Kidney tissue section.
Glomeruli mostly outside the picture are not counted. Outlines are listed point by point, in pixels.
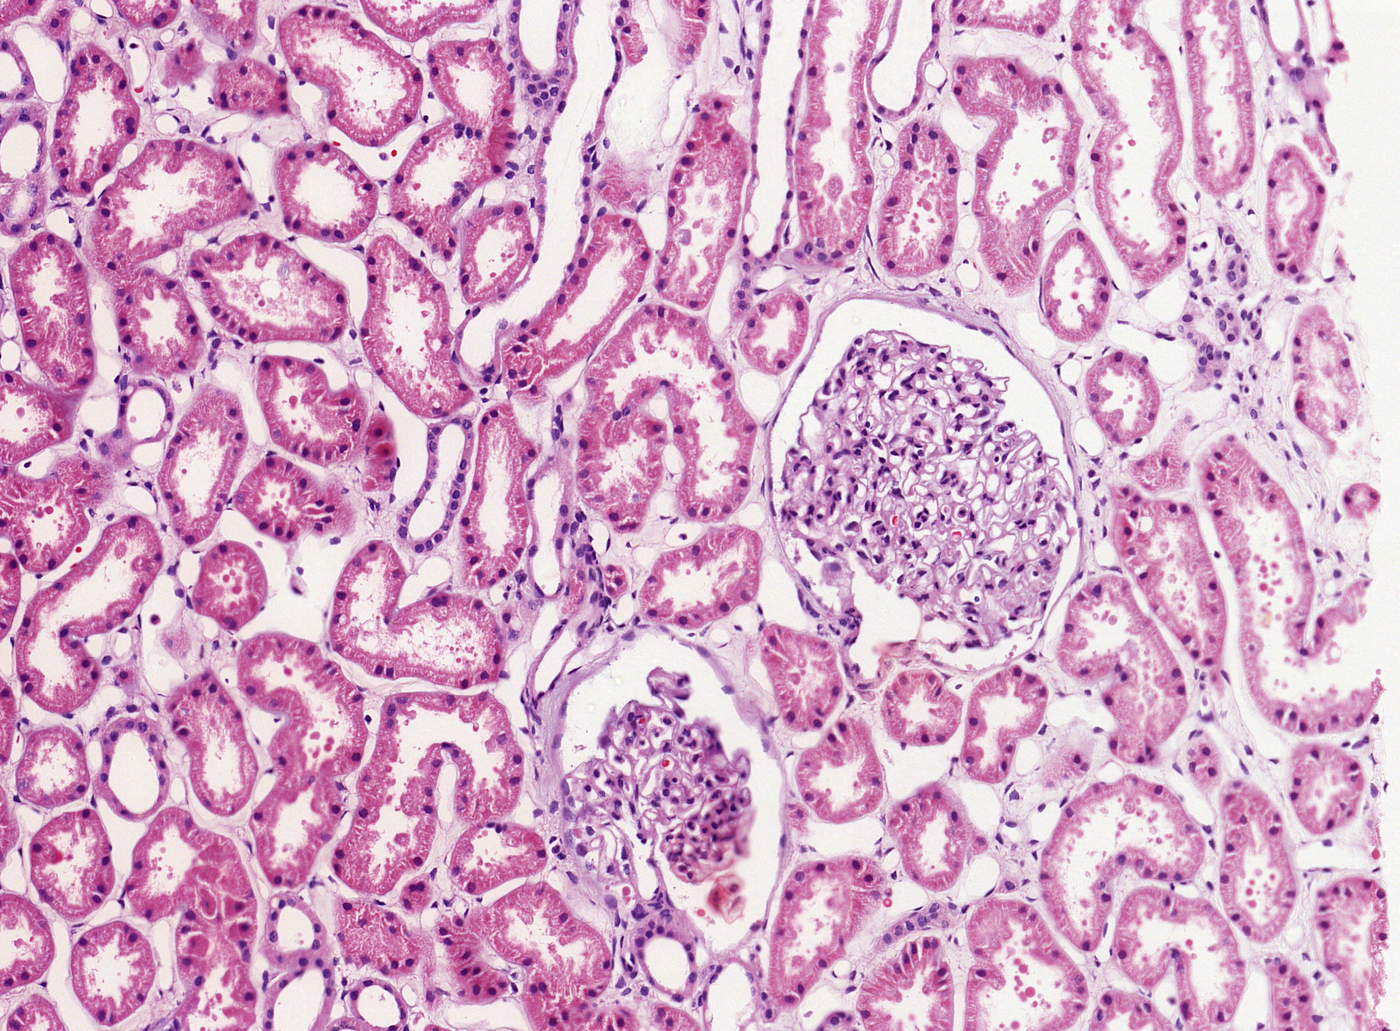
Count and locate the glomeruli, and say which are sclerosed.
2 glomeruli, none sclerotic.
Non-sclerosed:
- (681, 592) (642, 603) (560, 688) (546, 804) (605, 907) (699, 972) (791, 900) (800, 782) (768, 670)
- (860, 273) (792, 377) (766, 490) (789, 605) (878, 685) (993, 696) (1089, 628) (1120, 517) (1090, 407) (901, 266)